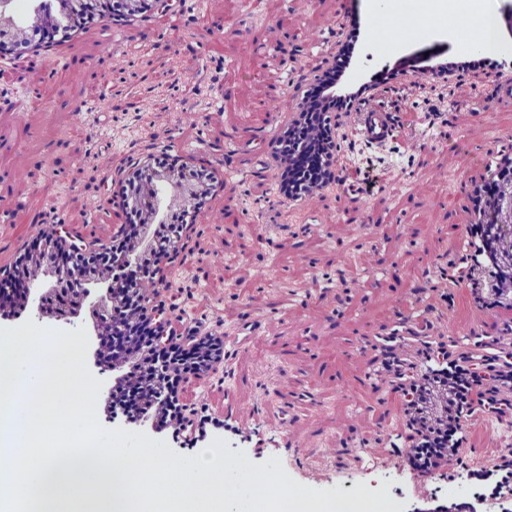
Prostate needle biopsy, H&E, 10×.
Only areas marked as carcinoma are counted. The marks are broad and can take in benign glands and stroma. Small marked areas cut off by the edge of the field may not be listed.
No carcinoma. Benign prostate.